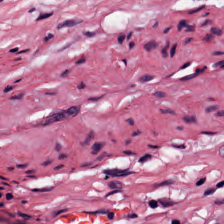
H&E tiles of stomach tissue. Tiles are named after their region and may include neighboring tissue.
Region of stroma.
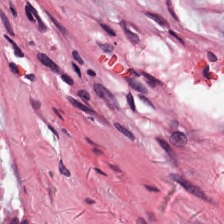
Region of smooth muscle.
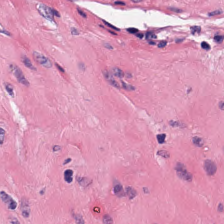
Region of smooth muscle.
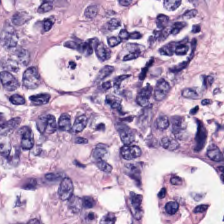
Region of tumor epithelium.
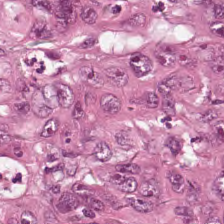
Region of tumor epithelium.
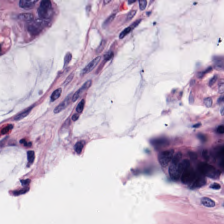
Region of mucin.